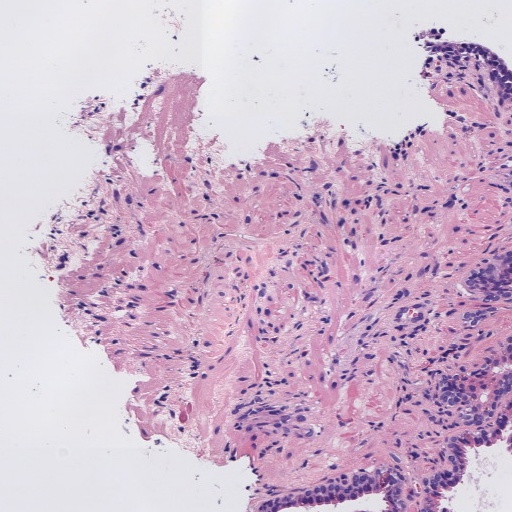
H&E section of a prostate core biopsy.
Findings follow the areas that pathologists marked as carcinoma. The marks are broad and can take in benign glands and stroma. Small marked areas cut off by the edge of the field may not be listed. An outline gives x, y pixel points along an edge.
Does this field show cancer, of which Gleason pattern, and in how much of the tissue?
Benign prostatic tissue; no carcinoma.